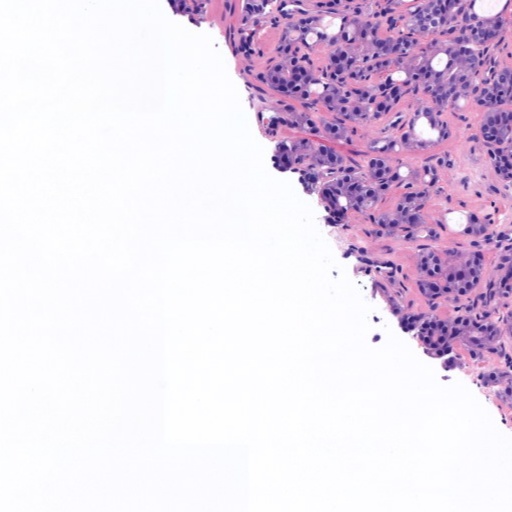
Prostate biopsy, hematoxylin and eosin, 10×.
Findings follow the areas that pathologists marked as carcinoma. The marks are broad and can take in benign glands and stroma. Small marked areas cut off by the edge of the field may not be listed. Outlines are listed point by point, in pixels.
Diagnosis: adenocarcinoma of the prostate
Gleason pattern 4: nearly all of the tissue
Cribriform pattern: absent.
Pattern 4:
195,0 392,308 511,421 511,0